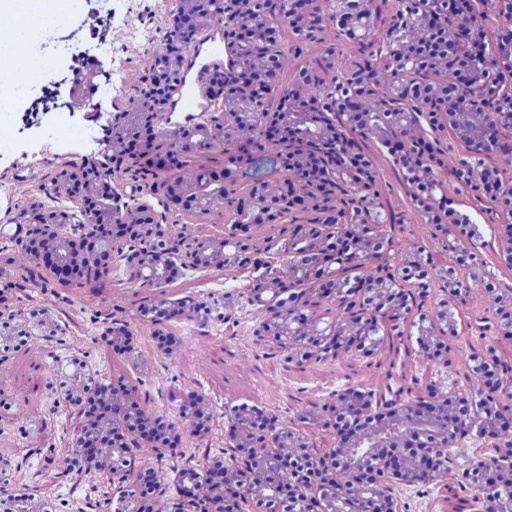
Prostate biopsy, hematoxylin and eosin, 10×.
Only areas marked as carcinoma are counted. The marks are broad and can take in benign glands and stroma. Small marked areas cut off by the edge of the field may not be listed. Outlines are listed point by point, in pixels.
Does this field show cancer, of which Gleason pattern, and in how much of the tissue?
Yes: prostatic adenocarcinoma, Gleason pattern 4.
Pattern 4 in nearly all of the tissue.
No cribriform glands.
Pattern 4:
(82, 0) (15, 130) (65, 112) (89, 147) (0, 151) (0, 511) (511, 511) (511, 0)